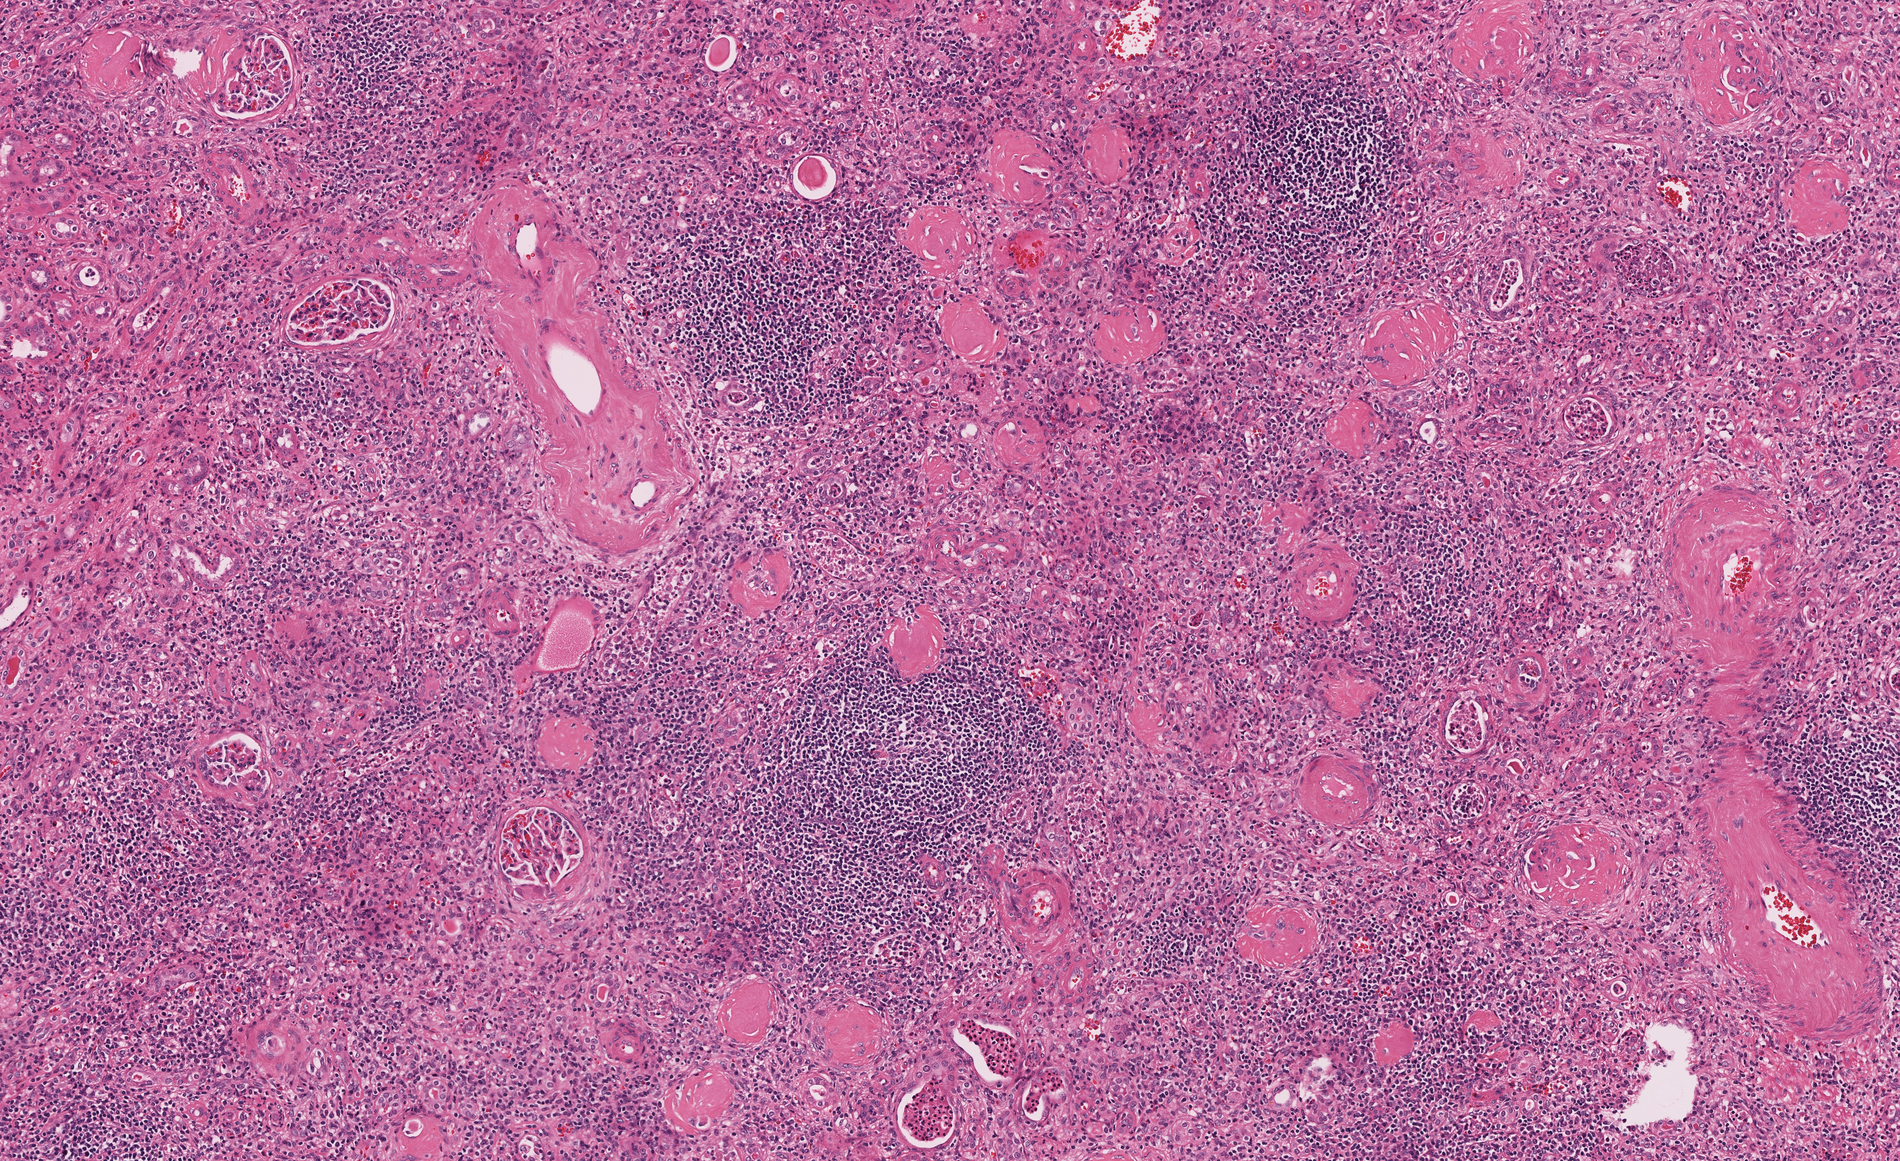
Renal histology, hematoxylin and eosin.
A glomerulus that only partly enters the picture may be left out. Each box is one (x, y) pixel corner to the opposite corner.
36 glomeruli: 11 normal and 25 sclerosed, so 69% are sclerosed.
Normal:
- (191, 731) to (275, 810)
- (207, 27) to (305, 125)
- (281, 275) to (402, 359)
- (492, 800) to (599, 901)
- (894, 1074) to (960, 1150)
- (950, 1015) to (1025, 1089)
- (1152, 216) to (1204, 264)
- (1439, 691) to (1489, 758)
- (1443, 778) to (1489, 822)
- (1559, 397) to (1618, 449)
- (1608, 239) to (1691, 302)
Sclerosed:
- (77, 25) to (152, 101)
- (536, 719) to (597, 774)
- (656, 1065) to (739, 1140)
- (711, 972) to (781, 1049)
- (730, 551) to (797, 622)
- (813, 996) to (883, 1072)
- (887, 608) to (951, 678)
- (907, 204) to (981, 278)
- (936, 297) to (1011, 367)
- (985, 133) to (1067, 210)
- (994, 414) to (1051, 468)
- (1000, 875) to (1072, 940)
- (1082, 119) to (1142, 194)
- (1094, 307) to (1170, 366)
- (1230, 903) to (1321, 975)
- (1293, 548) to (1360, 623)
- (1297, 755) to (1382, 835)
- (1326, 669) to (1380, 721)
- (1332, 395) to (1385, 458)
- (1355, 302) to (1459, 386)
- (1366, 1017) to (1420, 1067)
- (1442, 0) to (1549, 94) (cut by the edge)
- (1522, 821) to (1642, 919)
- (1682, 7) to (1792, 124)
- (1786, 160) to (1853, 240)